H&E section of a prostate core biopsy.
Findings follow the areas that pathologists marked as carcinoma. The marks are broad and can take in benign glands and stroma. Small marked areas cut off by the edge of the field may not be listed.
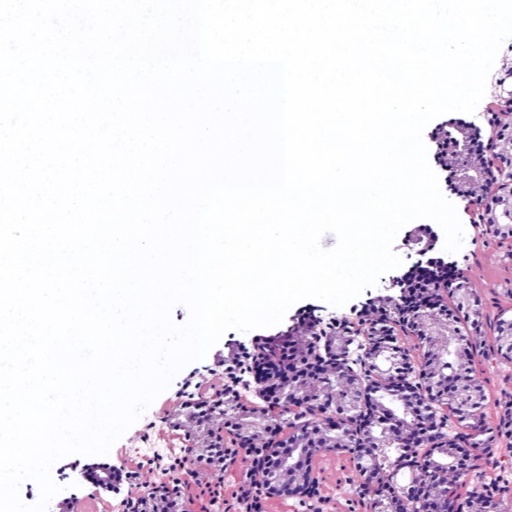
Diagnosis: adenocarcinoma of the prostate
Gleason pattern 4: about 85% of the tissue